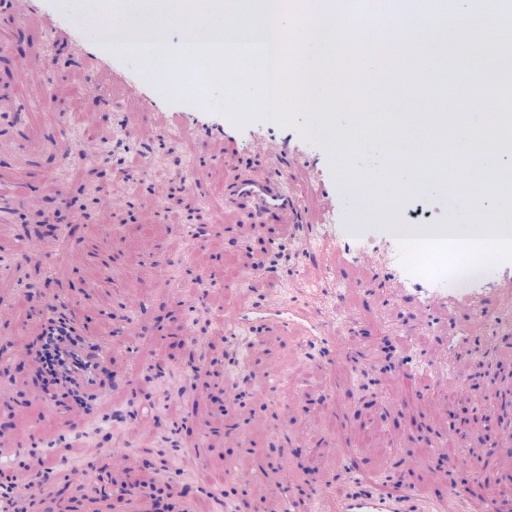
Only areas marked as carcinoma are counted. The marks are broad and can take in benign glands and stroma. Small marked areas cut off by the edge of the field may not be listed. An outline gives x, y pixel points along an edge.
H&E section of a prostate core biopsy.
Benign prostatic tissue; no carcinoma.